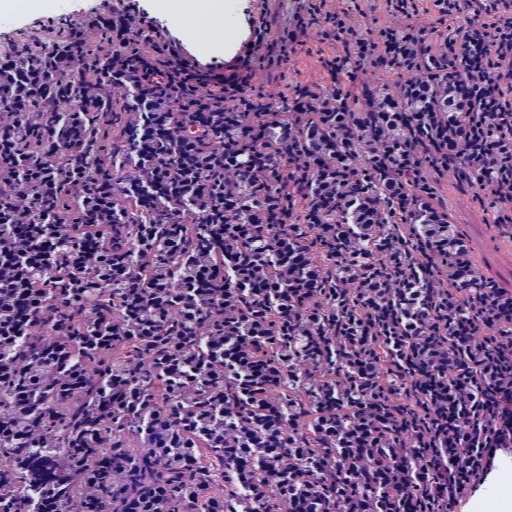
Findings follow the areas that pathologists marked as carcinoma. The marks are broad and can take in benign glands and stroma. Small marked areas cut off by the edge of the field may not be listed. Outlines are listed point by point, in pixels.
Prostate tissue from a needle core, H&E.
Adenocarcinoma of the prostate, Gleason pattern 5 in nearly all of the tissue.
Pattern 5:
0,28 0,511 469,511 511,462 511,306 446,228 362,26 242,0 211,55 146,0
355,0 425,20 471,50 488,89 496,137 510,171 511,0